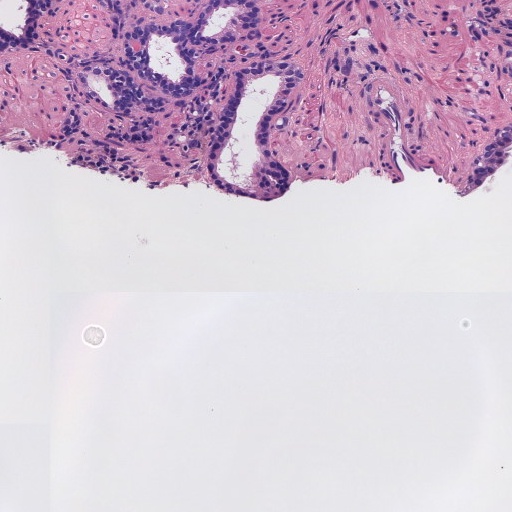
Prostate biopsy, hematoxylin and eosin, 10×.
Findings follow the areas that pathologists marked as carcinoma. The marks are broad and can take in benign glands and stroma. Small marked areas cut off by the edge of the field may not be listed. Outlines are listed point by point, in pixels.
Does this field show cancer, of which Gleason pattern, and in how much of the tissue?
Benign prostatic tissue; no carcinoma.